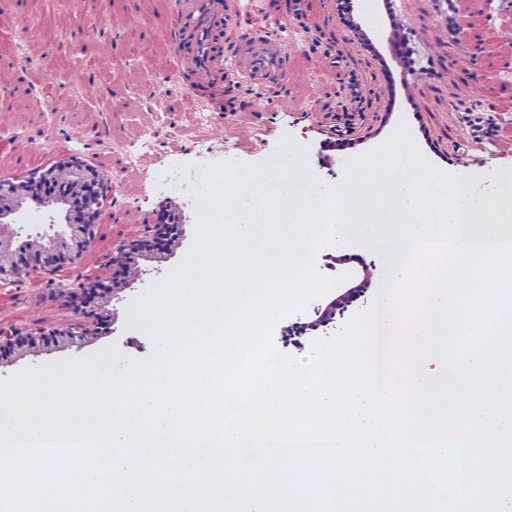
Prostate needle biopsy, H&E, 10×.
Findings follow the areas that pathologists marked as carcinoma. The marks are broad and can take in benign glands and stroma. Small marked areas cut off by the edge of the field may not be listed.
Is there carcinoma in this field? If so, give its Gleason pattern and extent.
No carcinoma. Benign prostate.